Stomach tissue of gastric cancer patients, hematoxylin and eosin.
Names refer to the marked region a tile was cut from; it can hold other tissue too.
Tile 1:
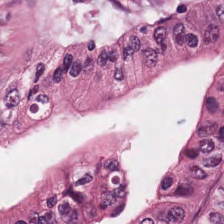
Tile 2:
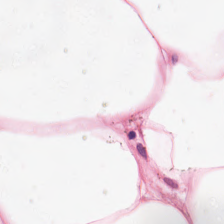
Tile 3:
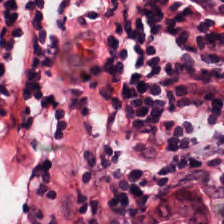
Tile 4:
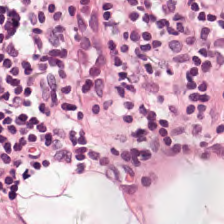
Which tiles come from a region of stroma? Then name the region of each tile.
None of them.
Tile 1: tumor epithelium.
Tile 2: adipose tissue.
Tile 3: lymphocyte aggregate.
Tile 4: lymphocyte aggregate.